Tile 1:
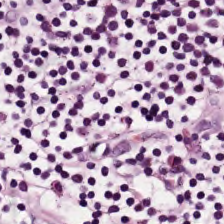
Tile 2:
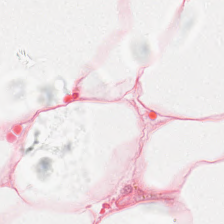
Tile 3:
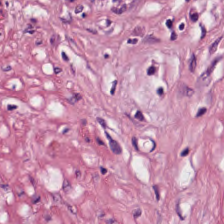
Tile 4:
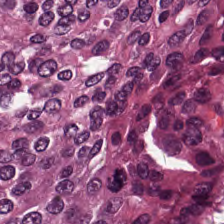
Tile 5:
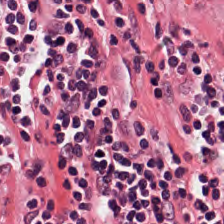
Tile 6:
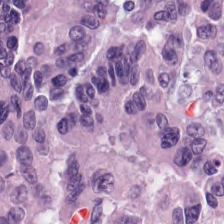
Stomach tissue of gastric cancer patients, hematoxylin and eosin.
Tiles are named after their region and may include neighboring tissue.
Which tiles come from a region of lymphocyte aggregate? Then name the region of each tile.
Tiles 1 and 5.
Tile 1: lymphocyte aggregate.
Tile 2: adipose tissue.
Tile 3: stroma.
Tile 4: tumor epithelium.
Tile 5: lymphocyte aggregate.
Tile 6: tumor epithelium.